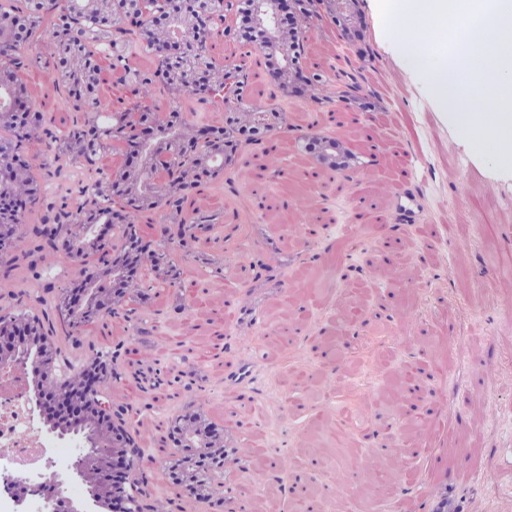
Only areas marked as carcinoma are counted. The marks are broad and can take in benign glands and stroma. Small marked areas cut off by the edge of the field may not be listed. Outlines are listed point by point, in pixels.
Prostate needle biopsy, H&E, 10×.
Prostatic adenocarcinoma, Gleason pattern 4 in about 55% of the tissue.
Pattern 4:
0,0 0,435 19,389 8,367 31,340 34,415 50,432 83,433 84,478 99,505 231,510 234,491 214,466 243,478 247,455 201,395 252,383 260,370 253,361 216,373 187,358 165,365 142,311 163,299 170,312 185,309 181,260 246,277 218,360 261,324 296,253 207,256 199,242 231,210 197,218 190,198 216,184 244,202 237,158 269,141 326,175 374,167 344,138 316,133 334,111 387,118 387,96 369,79 372,22 354,0